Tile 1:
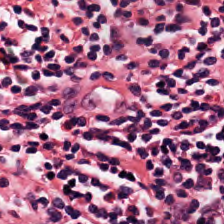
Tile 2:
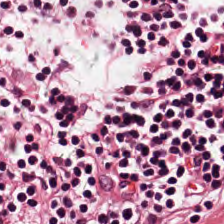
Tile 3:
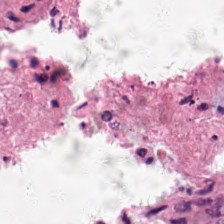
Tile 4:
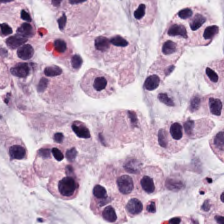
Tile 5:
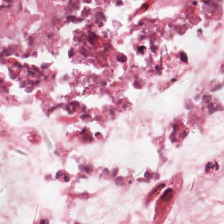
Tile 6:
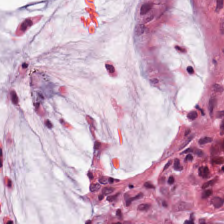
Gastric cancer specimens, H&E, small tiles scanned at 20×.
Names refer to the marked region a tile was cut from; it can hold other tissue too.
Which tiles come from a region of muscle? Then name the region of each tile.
None of them.
Tile 1: lymphocyte aggregate.
Tile 2: lymphocyte aggregate.
Tile 3: debris.
Tile 4: tumor epithelium.
Tile 5: debris.
Tile 6: mucus.